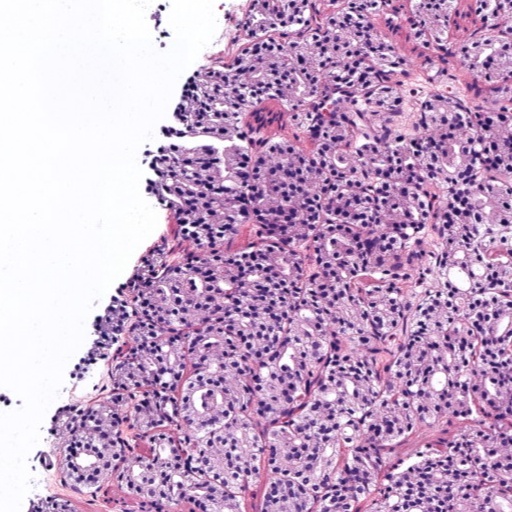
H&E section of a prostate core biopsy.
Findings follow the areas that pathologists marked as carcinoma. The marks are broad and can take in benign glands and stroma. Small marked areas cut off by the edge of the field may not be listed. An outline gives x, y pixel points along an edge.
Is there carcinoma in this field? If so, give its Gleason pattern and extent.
Yes: prostatic adenocarcinoma, Gleason pattern 4.
Pattern 4 in nearly all of the tissue.
Pattern 4:
270,0 54,511 511,511 511,0